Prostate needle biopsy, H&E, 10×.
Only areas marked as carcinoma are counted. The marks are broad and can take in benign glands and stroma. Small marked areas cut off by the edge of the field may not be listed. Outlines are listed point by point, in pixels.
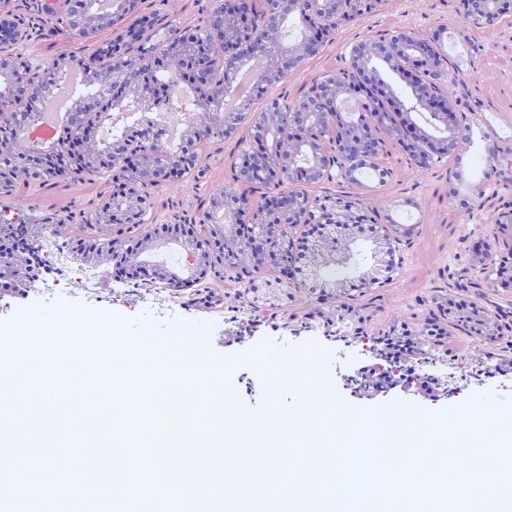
Prostatic adenocarcinoma, Gleason pattern 3 in nearly all of the tissue.
Pattern 3:
0,0 0,315 64,288 219,315 223,350 319,333 359,351 332,369 356,401 511,392 511,0